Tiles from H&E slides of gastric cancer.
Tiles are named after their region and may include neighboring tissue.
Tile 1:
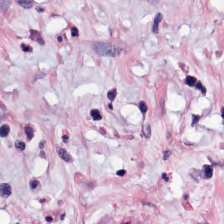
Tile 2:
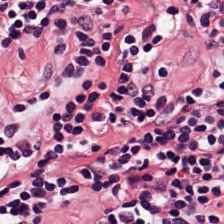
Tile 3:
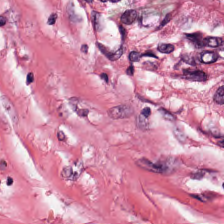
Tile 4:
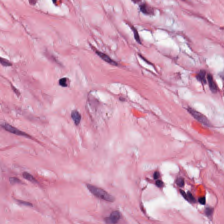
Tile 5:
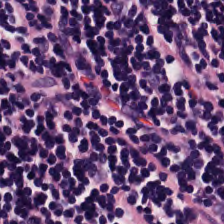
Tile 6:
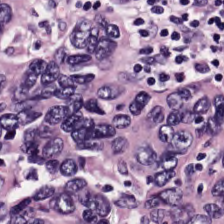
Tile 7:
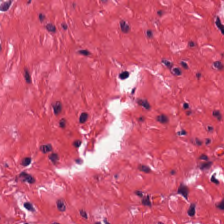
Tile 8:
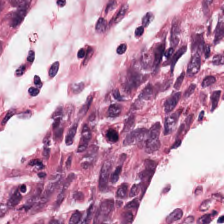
Tile 1: stroma.
Tile 2: lymphocyte aggregate.
Tile 3: stroma.
Tile 4: stroma.
Tile 5: lymphocyte aggregate.
Tile 6: tumor epithelium.
Tile 7: muscle.
Tile 8: tumor epithelium.